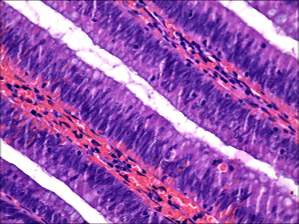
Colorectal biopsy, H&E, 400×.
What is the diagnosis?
Low-grade intraepithelial neoplasia.